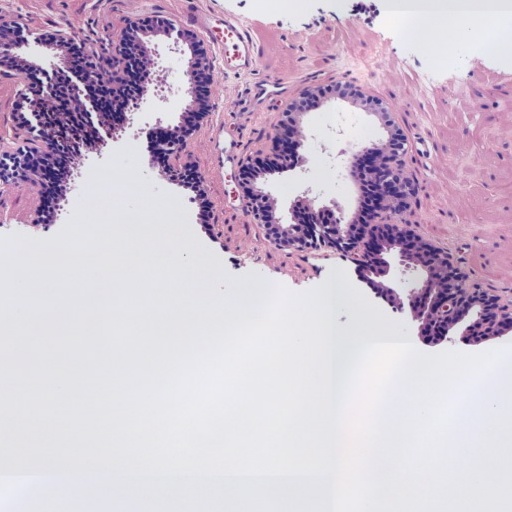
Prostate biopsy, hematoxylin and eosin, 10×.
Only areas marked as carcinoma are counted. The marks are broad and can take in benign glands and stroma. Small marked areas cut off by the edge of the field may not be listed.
Benign prostatic tissue; no carcinoma.